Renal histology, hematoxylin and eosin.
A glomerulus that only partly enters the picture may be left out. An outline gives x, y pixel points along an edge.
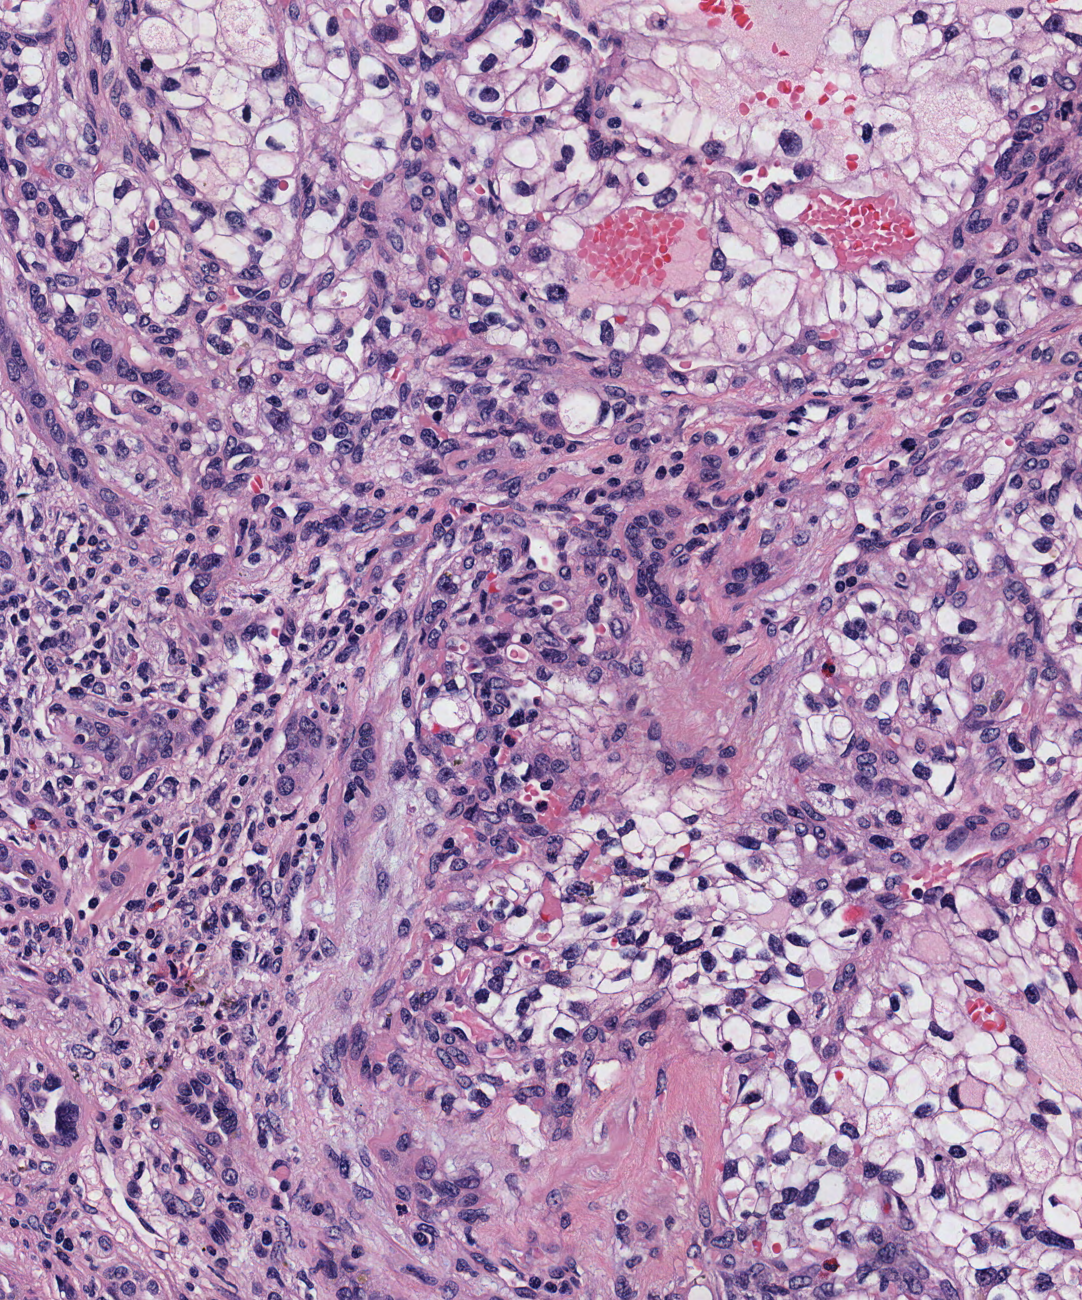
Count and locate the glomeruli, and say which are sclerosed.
No glomeruli in this field.